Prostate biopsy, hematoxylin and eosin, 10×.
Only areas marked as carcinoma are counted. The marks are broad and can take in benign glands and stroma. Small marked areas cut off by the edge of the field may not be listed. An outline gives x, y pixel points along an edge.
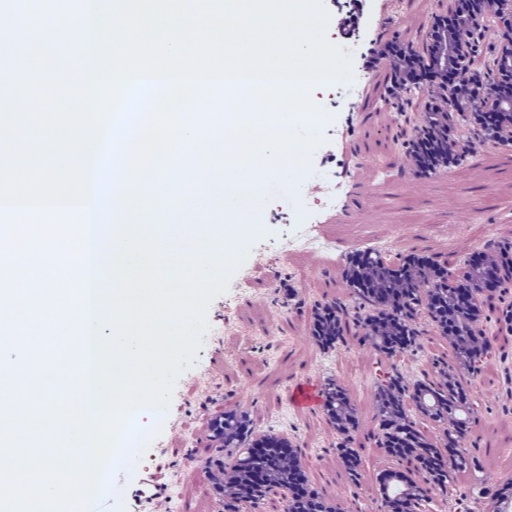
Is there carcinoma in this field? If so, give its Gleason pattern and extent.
Yes: adenocarcinoma of the prostate, Gleason pattern 4.
Pattern 4 in about 50% of the tissue.
Cribriform pattern: absent.
Pattern 4:
510,239 449,227 311,258 287,355 199,418 193,463 203,491 248,505 278,492 288,511 454,511 485,453